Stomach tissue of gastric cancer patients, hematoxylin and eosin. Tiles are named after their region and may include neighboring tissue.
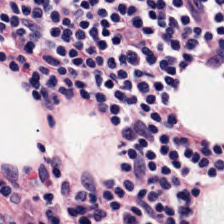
Region of lymphocyte aggregate.
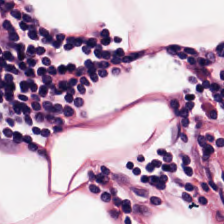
Region of lymphocyte aggregate.
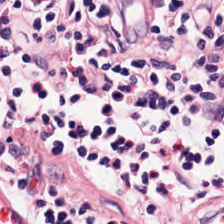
Region of lymphocyte aggregate.
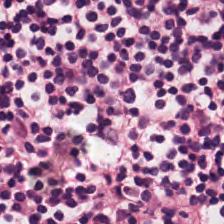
Region of lymphocyte aggregate.
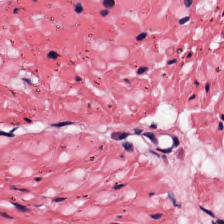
Region of smooth muscle.
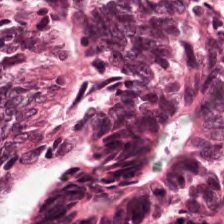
Region of tumor epithelium.
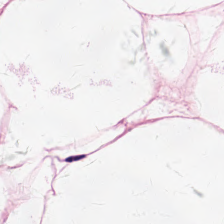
Region of adipose tissue.
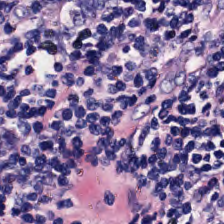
Region of lymphocyte aggregate.